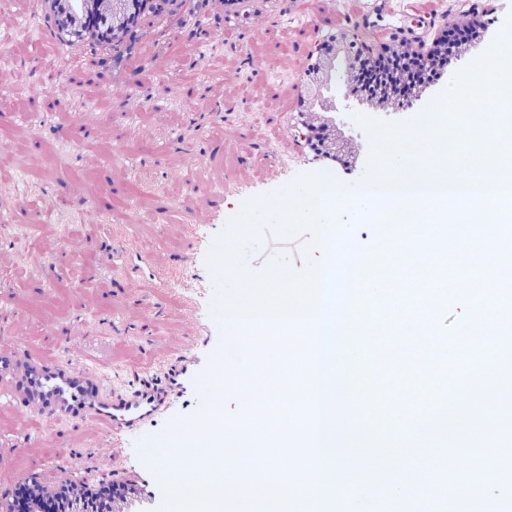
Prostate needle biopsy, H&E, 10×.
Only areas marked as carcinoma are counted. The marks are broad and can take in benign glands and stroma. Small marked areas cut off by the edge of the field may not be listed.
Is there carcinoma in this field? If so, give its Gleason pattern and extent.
No carcinoma. Benign prostate.